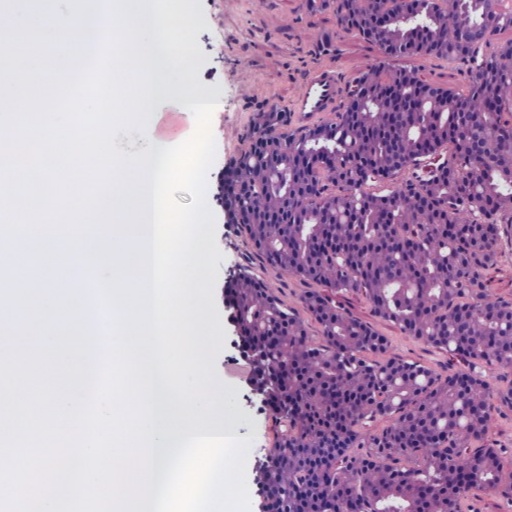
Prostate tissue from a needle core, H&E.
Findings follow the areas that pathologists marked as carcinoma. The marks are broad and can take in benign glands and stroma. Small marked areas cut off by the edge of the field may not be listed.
Adenocarcinoma, Gleason pattern 4 in about 90% of the tissue.